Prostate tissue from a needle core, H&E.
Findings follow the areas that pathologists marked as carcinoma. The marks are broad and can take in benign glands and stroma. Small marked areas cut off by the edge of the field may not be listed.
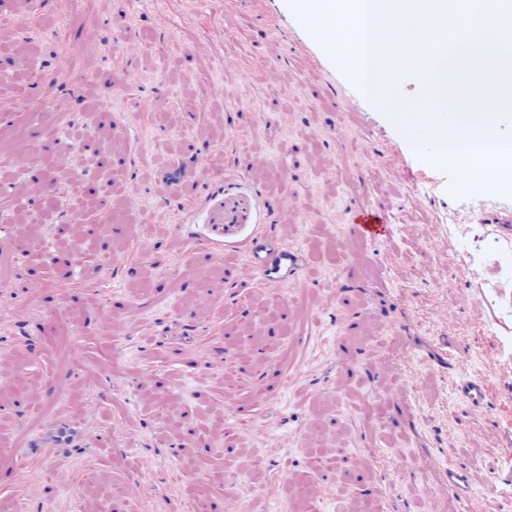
Benign prostatic tissue; no carcinoma.